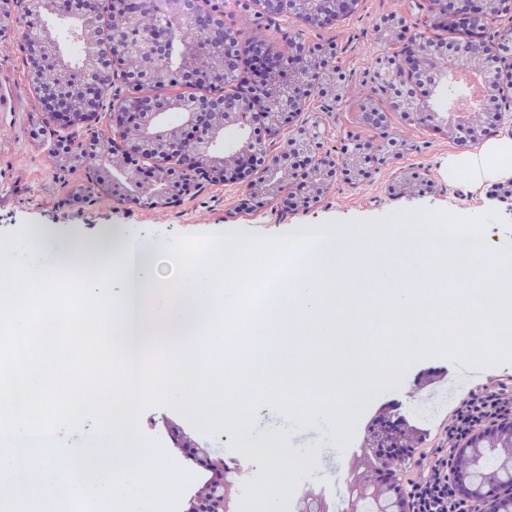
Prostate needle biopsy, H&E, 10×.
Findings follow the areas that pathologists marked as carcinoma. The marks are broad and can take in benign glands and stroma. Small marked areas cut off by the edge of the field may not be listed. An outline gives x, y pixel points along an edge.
Adenocarcinoma, Gleason pattern 4 in about 75% of the tissue.
No cribriform glands.
Pattern 4:
0,0 0,209 511,178 445,178 511,142 511,0